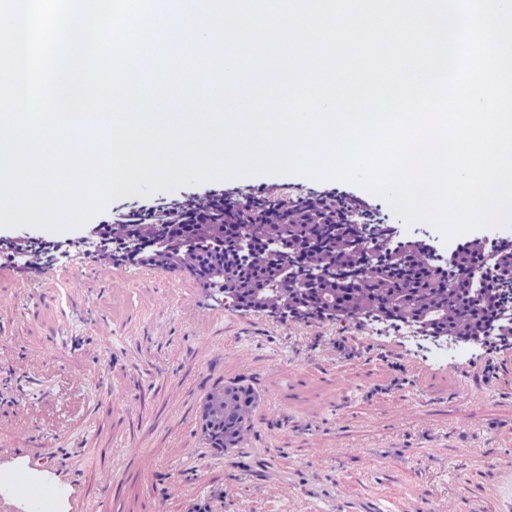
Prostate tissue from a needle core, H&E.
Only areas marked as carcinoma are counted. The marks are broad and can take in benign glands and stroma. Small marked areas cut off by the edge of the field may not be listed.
Diagnosis: adenocarcinoma
Gleason pattern 4: about 30% of the tissue
Cribriform glands are present.